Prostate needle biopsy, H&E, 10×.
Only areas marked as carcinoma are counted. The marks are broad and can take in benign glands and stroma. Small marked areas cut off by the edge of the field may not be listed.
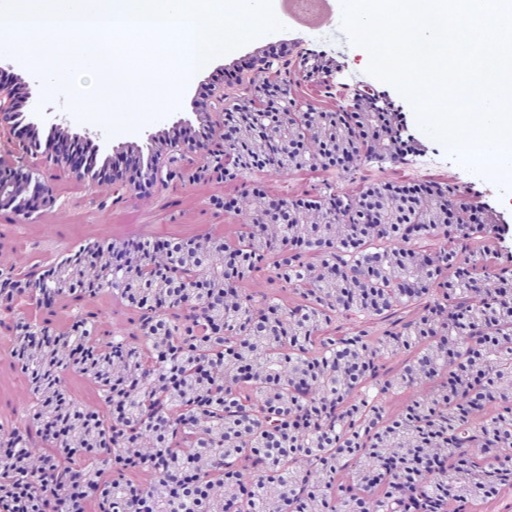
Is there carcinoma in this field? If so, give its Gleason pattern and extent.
Yes: adenocarcinoma, Gleason pattern 4.
Pattern 4 in about 85% of the tissue.